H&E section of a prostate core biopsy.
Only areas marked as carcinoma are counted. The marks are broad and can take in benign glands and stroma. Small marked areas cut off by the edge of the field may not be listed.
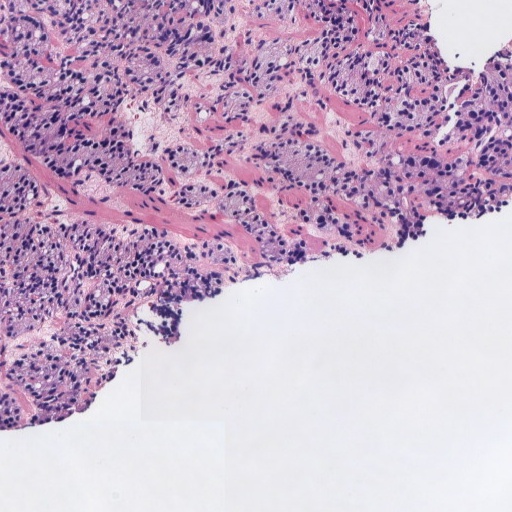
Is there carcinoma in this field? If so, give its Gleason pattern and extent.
Yes: prostatic adenocarcinoma, Gleason pattern 4.
Pattern 4 in nearly all of the tissue.
Cribriform pattern: absent.